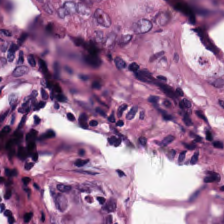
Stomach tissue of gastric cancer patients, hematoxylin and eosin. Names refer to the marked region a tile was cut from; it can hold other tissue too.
Tissue class: tumor epithelium.
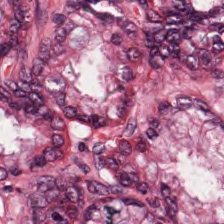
Tissue class: tumor epithelium.
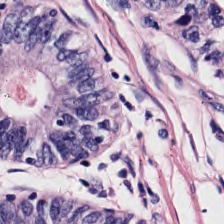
Tissue class: tumor epithelium.
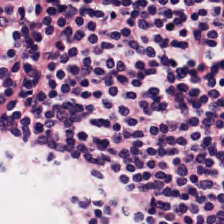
Tissue class: lymphocyte aggregate.